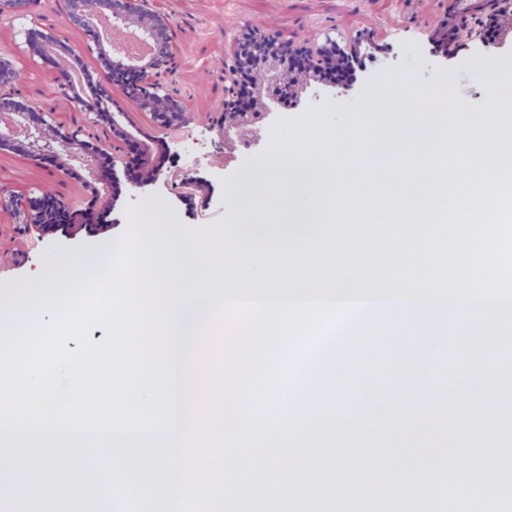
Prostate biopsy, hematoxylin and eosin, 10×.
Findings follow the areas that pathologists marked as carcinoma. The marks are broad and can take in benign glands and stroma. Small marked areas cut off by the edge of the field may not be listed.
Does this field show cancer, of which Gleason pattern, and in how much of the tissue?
Yes: adenocarcinoma, Gleason pattern 3.
Pattern 3 in about 40% of the tissue.